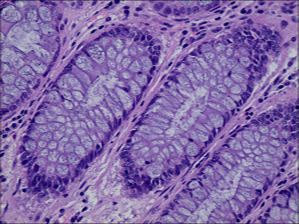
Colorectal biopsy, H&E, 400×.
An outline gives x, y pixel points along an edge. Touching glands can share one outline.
Diagnosis: normal colorectal mucosa.
Glands:
51,0 0,0 0,118 37,87 56,58 61,31
151,36 119,25 82,47 58,76 23,140 20,159 33,193 56,192 105,149 158,67 159,47
277,31 220,36 169,67 165,85 120,154 124,178 138,193 160,187 189,165 244,103 278,55 283,38
153,4 154,8 163,16 168,15 176,16 183,12 184,13 197,12 200,10 216,7 226,0 150,0
298,99 241,126 156,223 237,223 284,166 298,159
298,183 291,185 288,190 279,191 274,196 273,205 262,211 259,223 298,223